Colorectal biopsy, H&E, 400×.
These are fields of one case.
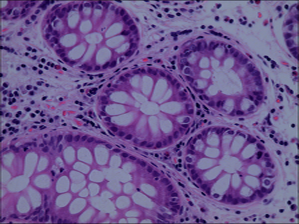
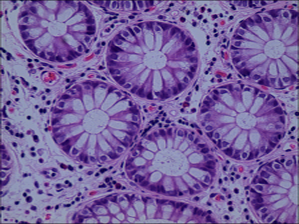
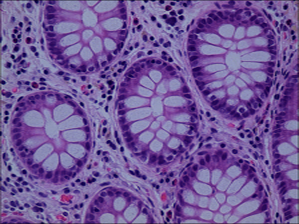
Findings: bland colorectal crypts without dysplasia.